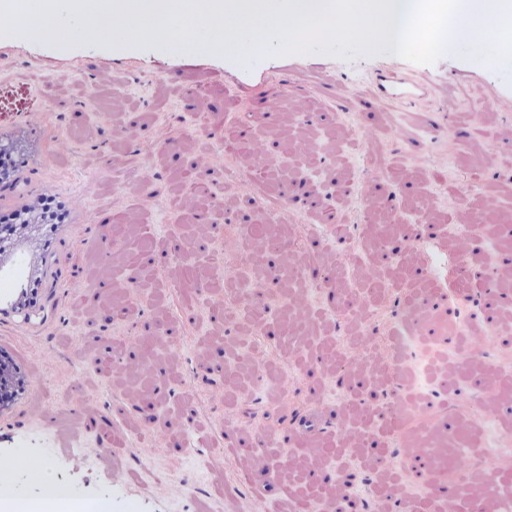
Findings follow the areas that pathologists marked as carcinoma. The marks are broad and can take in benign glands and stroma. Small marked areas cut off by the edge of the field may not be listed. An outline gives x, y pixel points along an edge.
Prostate needle biopsy, H&E, 10×.
Prostatic adenocarcinoma, Gleason pattern 4 in under 5% of the tissue.
Pattern 4:
59,192 32,195 18,203 0,202 0,273 15,257 25,258 24,283 12,299 0,302 0,422 26,396 29,378 3,347 3,328 20,310 36,301 51,269 60,228 74,220 72,208
34,121 15,128 0,128 0,195 3,197 32,189 37,179 43,129